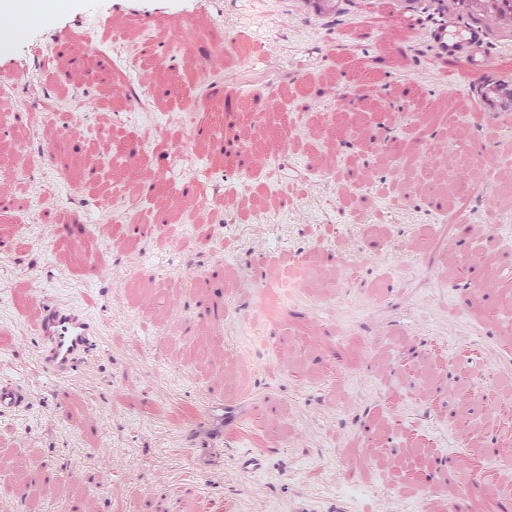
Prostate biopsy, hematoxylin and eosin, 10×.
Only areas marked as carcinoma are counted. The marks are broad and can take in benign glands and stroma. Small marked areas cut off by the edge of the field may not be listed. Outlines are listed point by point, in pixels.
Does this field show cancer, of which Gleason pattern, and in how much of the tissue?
Yes: adenocarcinoma, Gleason pattern 4.
Pattern 4 in under 5% of the tissue.
Pattern 4:
445,0 465,6 484,15 498,25 503,26 511,24 511,0